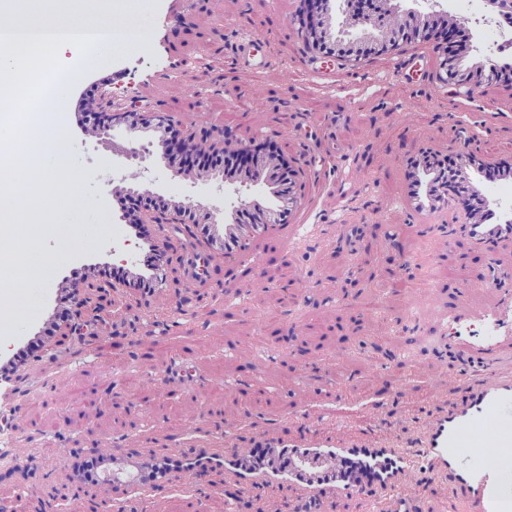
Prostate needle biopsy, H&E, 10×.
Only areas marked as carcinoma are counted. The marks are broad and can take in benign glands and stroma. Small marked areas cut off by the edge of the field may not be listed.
Benign prostatic tissue; no carcinoma.